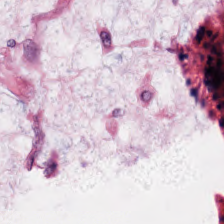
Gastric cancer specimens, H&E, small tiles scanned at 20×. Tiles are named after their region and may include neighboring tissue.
Region of mucin.
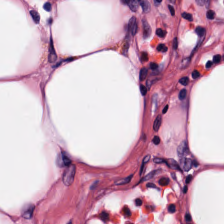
Region of adipose tissue.
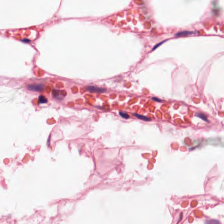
Region of adipose tissue.
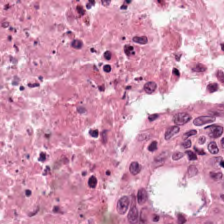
Region of debris.
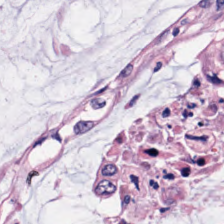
Region of mucin.
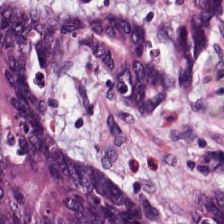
Region of tumor epithelium.